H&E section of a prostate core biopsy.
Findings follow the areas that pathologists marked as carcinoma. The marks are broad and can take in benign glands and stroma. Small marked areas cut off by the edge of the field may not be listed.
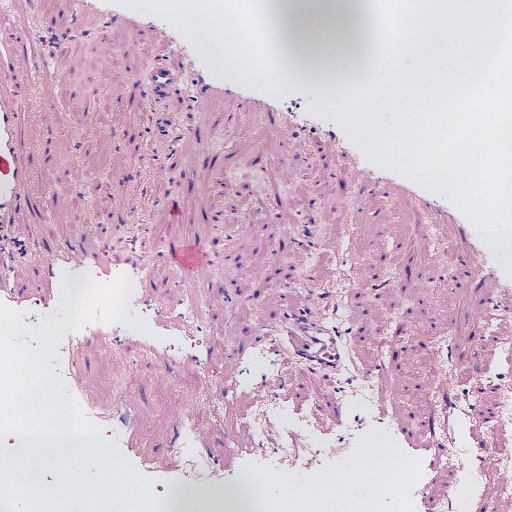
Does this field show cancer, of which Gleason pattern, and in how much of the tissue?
Benign prostatic tissue; no carcinoma.